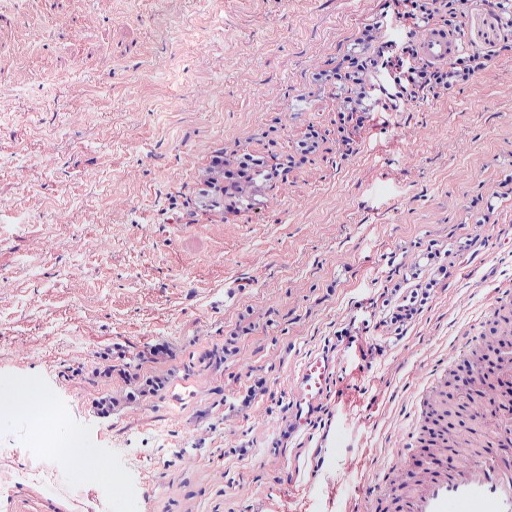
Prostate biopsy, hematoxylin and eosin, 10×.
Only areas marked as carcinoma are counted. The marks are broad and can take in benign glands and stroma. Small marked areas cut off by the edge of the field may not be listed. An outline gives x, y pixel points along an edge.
Adenocarcinoma of the prostate, Gleason pattern 5 in about 35% of the tissue.
Pattern 5:
(511, 146) (434, 229) (351, 262) (329, 245) (277, 284) (263, 270) (234, 272) (181, 325) (112, 340) (61, 365) (57, 388) (77, 395) (84, 418) (105, 430) (189, 371) (208, 376) (207, 392) (169, 426) (143, 489) (162, 481) (160, 511) (263, 511) (314, 406) (359, 365) (373, 376) (457, 268) (506, 226)
(511, 0) (374, 0) (269, 112) (219, 140) (164, 194) (154, 228) (198, 235) (430, 114) (511, 62)